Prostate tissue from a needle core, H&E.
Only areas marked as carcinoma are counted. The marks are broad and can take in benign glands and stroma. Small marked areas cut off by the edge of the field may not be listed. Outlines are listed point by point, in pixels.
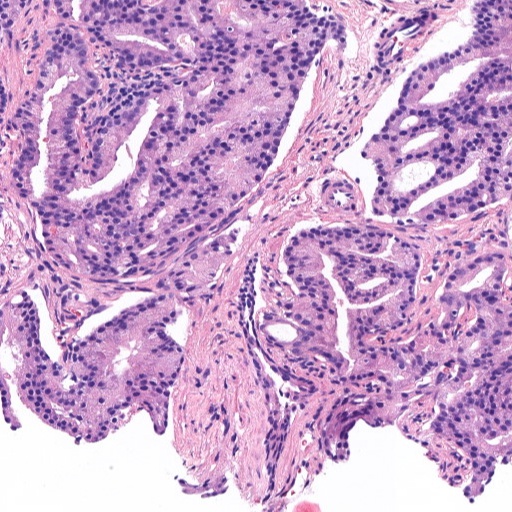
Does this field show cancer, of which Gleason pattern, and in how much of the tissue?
Yes: adenocarcinoma of the prostate, Gleason pattern 4.
Pattern 4 in about 75% of the tissue.
No cribriform glands.
Pattern 4:
316,0 0,0 2,375 60,413 161,413 198,303 326,94 337,31
511,0 473,0 470,46 405,79 368,142 376,220 300,234 281,258 288,298 253,319 261,354 329,403 334,458 351,458 369,410 475,464 511,463